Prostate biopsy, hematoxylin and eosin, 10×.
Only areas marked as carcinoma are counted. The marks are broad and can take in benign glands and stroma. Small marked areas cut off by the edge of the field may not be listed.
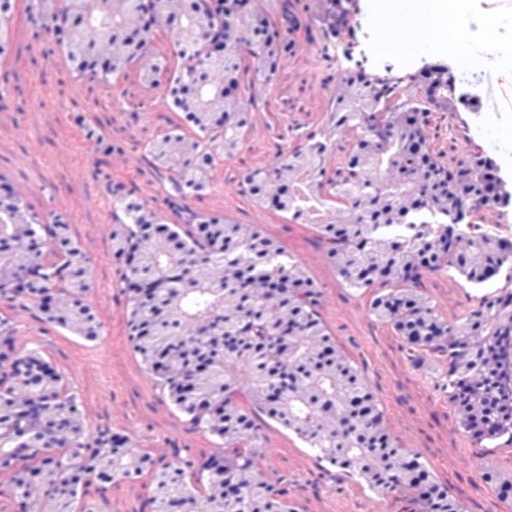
Prostatic adenocarcinoma, Gleason pattern 4 in about 20% of the tissue.